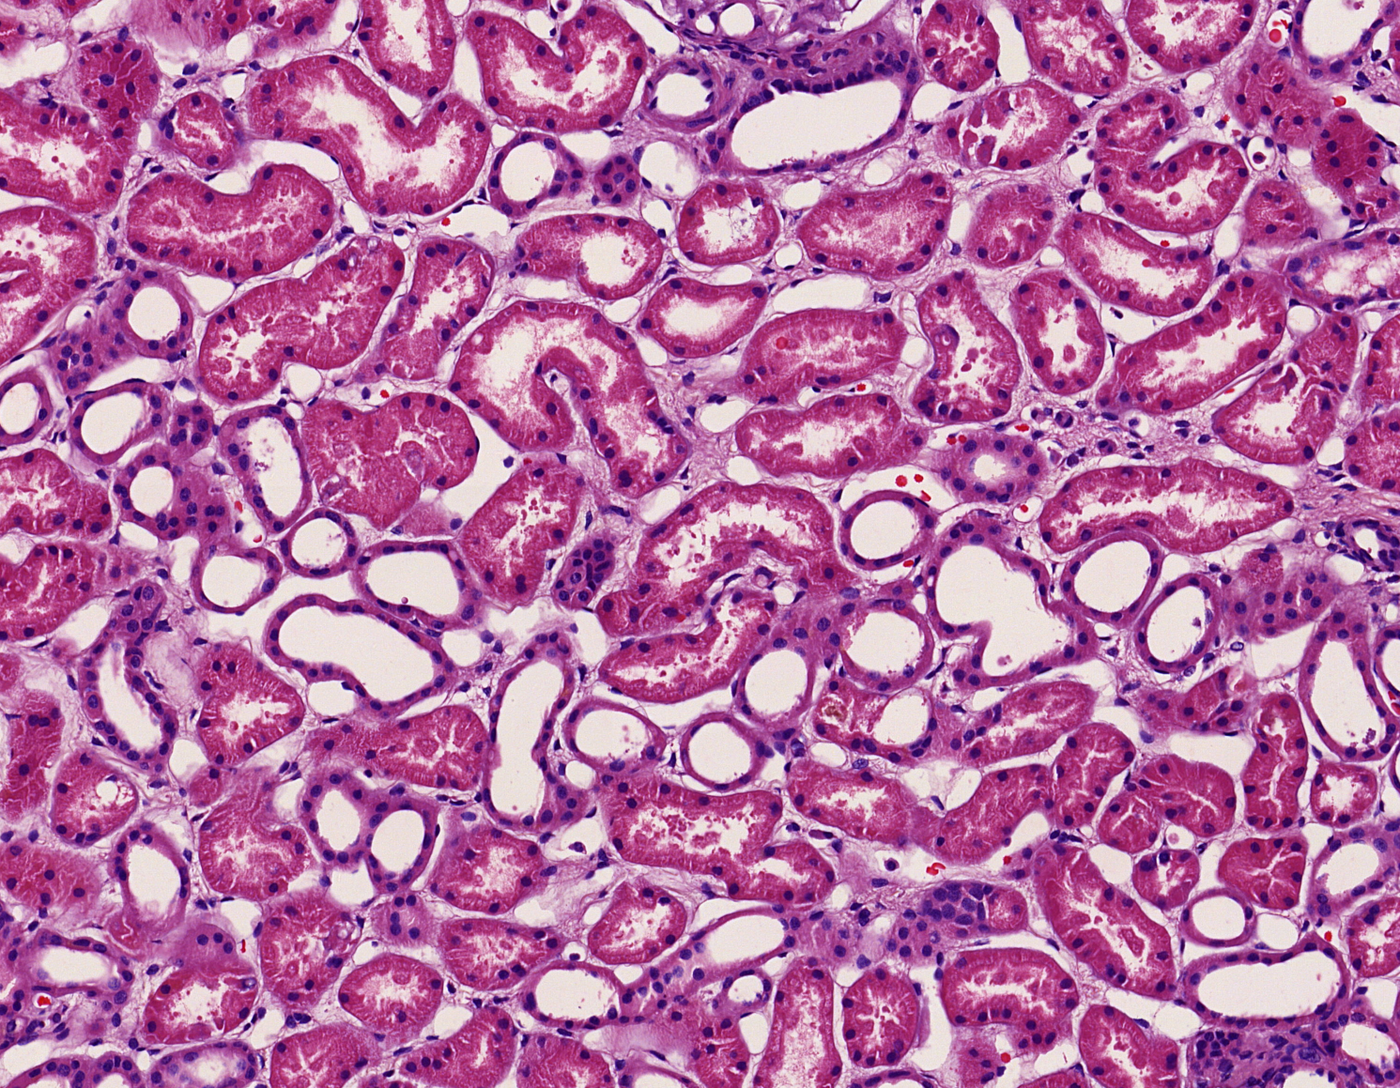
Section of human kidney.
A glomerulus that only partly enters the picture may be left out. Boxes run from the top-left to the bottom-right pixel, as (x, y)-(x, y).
No whole glomerulus in this field.